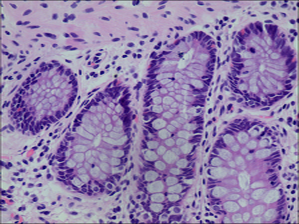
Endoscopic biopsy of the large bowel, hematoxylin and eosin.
The tissue shows benign colorectal glands without dysplasia.